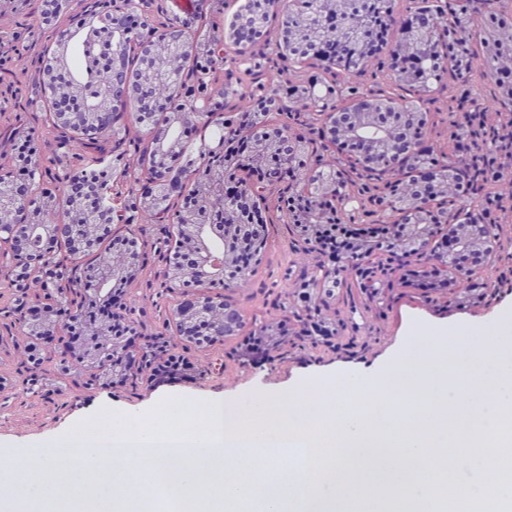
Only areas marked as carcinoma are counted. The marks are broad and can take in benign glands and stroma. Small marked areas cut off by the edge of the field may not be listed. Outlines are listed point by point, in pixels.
Prostate tissue from a needle core, H&E.
Adenocarcinoma, Gleason pattern 4 in nearly all of the tissue.
Pattern 4:
0,0 0,425 312,367 511,274 511,0